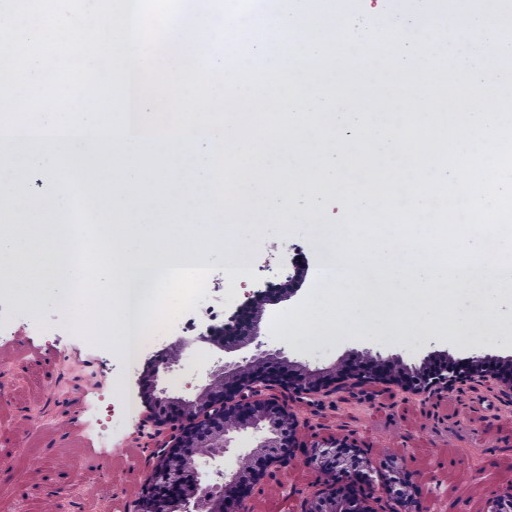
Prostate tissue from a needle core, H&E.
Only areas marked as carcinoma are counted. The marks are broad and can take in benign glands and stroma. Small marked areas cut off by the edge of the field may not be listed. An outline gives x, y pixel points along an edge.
Benign prostatic tissue; no carcinoma.